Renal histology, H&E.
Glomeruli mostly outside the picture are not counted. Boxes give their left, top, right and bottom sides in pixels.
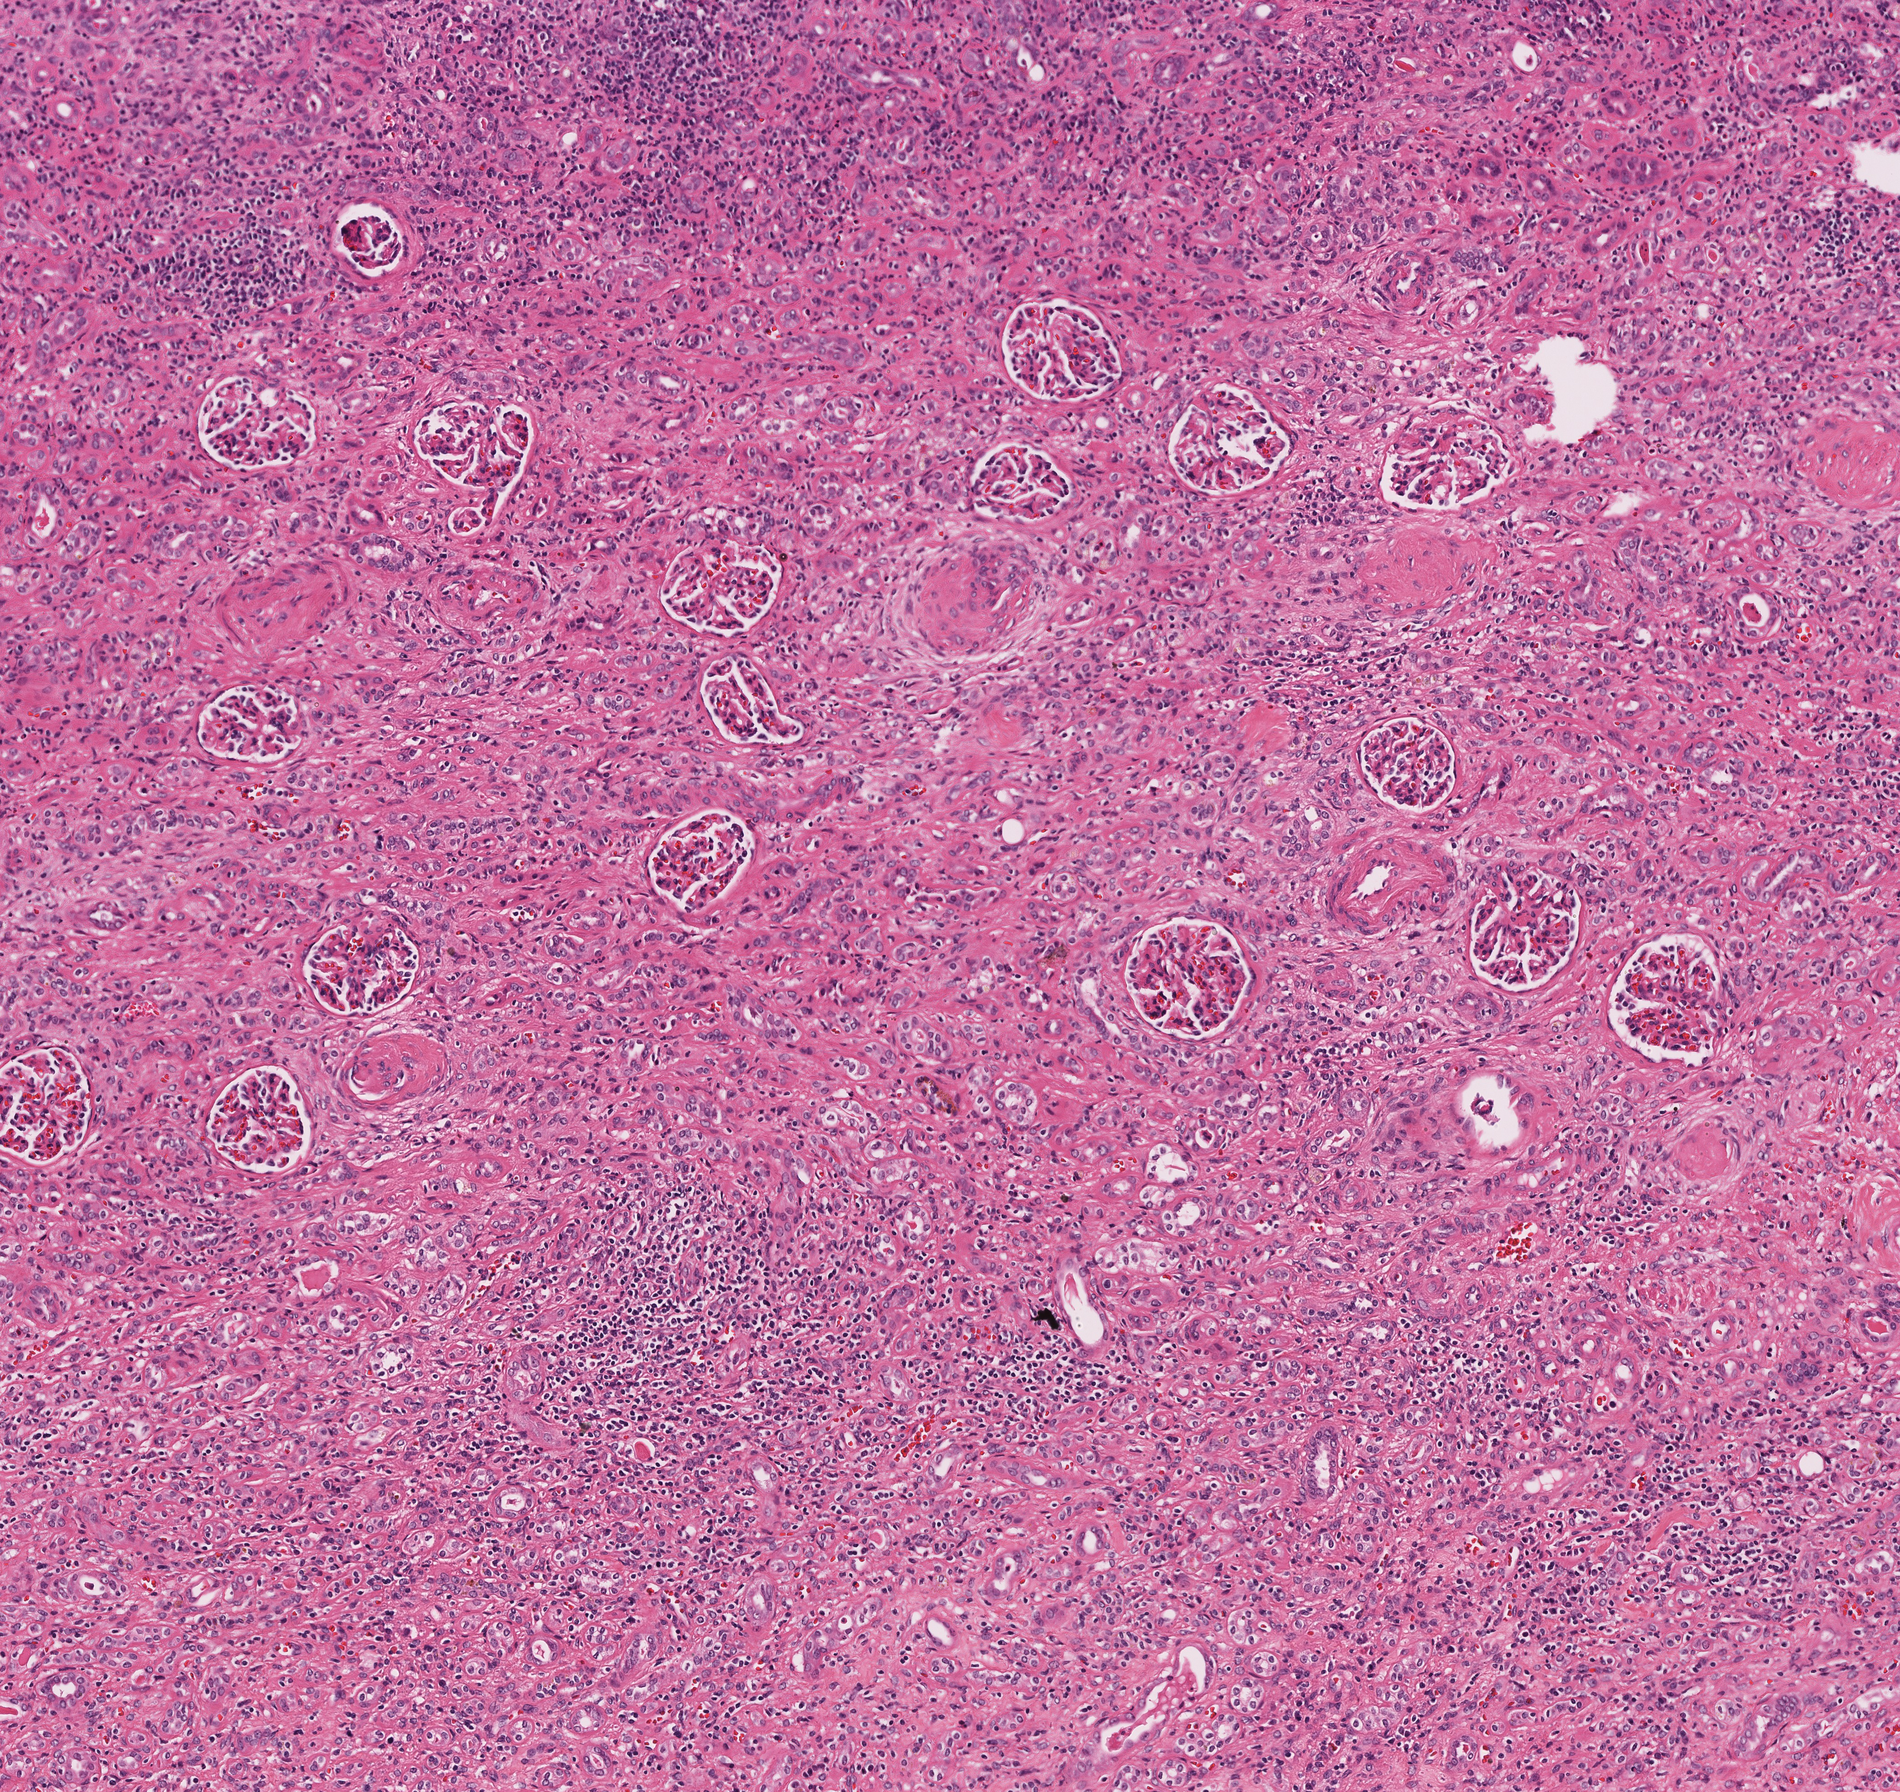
24 glomeruli: 18 normal and 6 sclerosed, so 25% are sclerosed.
Sclerosed:
- left=226, top=568, right=345, bottom=663
- left=331, top=1028, right=460, bottom=1108
- left=921, top=544, right=1041, bottom=666
- left=1352, top=522, right=1493, bottom=622
- left=1674, top=1120, right=1739, bottom=1190
- left=1797, top=417, right=1899, bottom=519 (cut by the edge)
Normal:
- left=0, top=1038, right=97, bottom=1175 (cut by the edge)
- left=193, top=369, right=329, bottom=482
- left=193, top=678, right=326, bottom=772
- left=200, top=1063, right=319, bottom=1181
- left=290, top=904, right=431, bottom=1018
- left=325, top=199, right=417, bottom=285
- left=405, top=392, right=536, bottom=520
- left=642, top=808, right=761, bottom=930
- left=650, top=533, right=788, bottom=639
- left=696, top=654, right=812, bottom=752
- left=967, top=434, right=1077, bottom=531
- left=992, top=288, right=1135, bottom=413
- left=1119, top=908, right=1256, bottom=1048
- left=1164, top=377, right=1304, bottom=506
- left=1349, top=714, right=1465, bottom=816
- left=1366, top=399, right=1528, bottom=523
- left=1460, top=864, right=1590, bottom=996
- left=1599, top=920, right=1735, bottom=1068